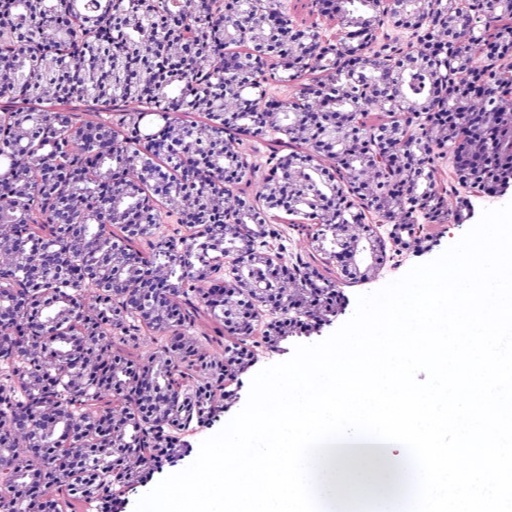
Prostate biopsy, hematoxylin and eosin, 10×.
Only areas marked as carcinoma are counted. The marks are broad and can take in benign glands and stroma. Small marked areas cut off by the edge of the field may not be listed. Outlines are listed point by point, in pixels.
Prostatic adenocarcinoma, Gleason pattern 4 in nearly all of the tissue.
Pattern 4:
0,511 94,511 311,306 399,265 511,148 511,0 0,0